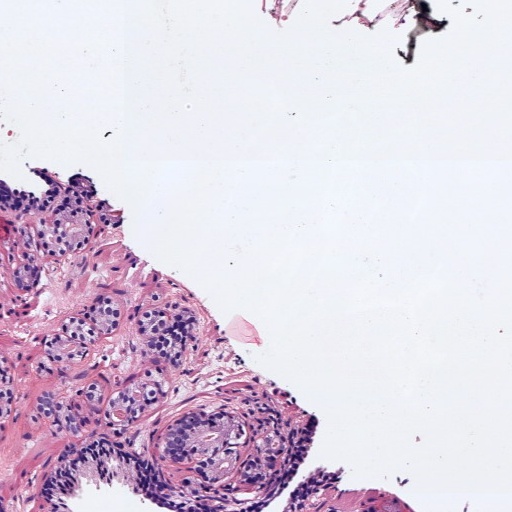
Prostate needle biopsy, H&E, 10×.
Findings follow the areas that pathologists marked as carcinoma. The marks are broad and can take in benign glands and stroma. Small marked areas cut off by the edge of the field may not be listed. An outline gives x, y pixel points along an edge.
Adenocarcinoma, Gleason pattern 4 in about 10% of the tissue.
No cribriform glands.
Pattern 4:
115,292 104,288 89,294 45,344 16,352 7,346 8,326 0,305 0,453 10,449 18,436 19,404 29,388 44,376 74,368 109,349 127,330 128,317